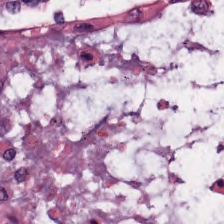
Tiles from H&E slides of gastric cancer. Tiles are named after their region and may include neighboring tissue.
Tissue type: mucus.
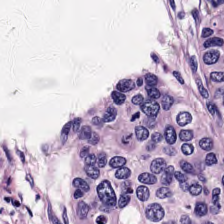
Tissue type: tumor epithelium.
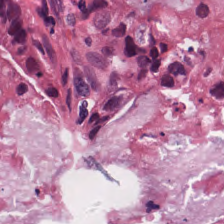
Tissue type: debris.
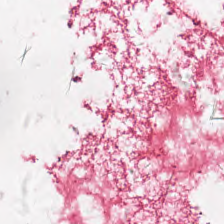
Tissue type: debris.
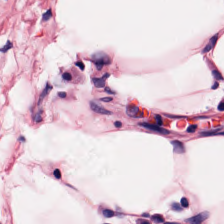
Tissue type: adipose tissue.
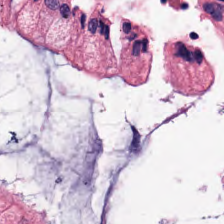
Tissue type: mucus.
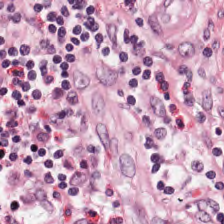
Tissue type: lymphocyte aggregate.
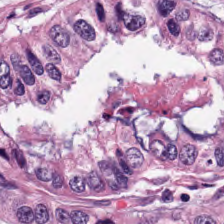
Tissue type: tumor epithelium.